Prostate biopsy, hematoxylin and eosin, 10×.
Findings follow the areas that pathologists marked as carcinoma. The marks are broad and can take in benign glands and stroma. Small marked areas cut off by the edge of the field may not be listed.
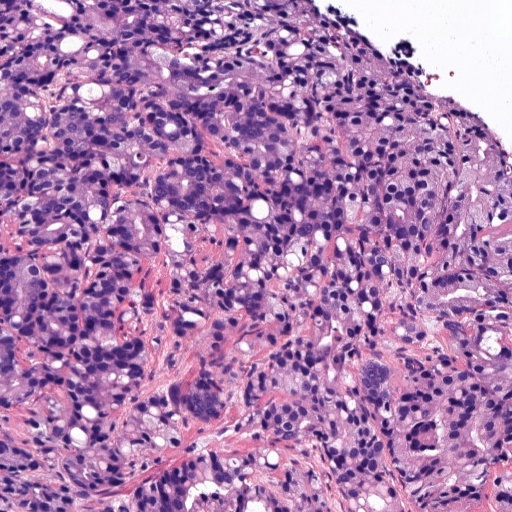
Adenocarcinoma, Gleason pattern 4 in about 15% of the tissue.